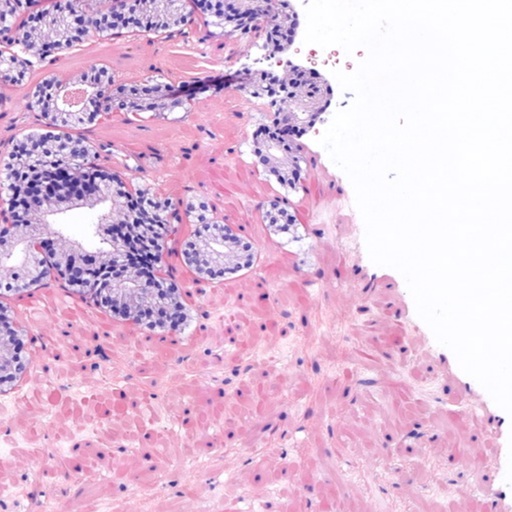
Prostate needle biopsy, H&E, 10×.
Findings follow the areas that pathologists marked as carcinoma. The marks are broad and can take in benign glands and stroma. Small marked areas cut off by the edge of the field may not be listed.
Adenocarcinoma, Gleason pattern 3 in about 50% of the tissue.